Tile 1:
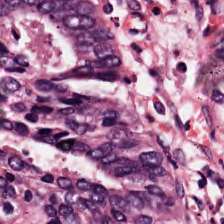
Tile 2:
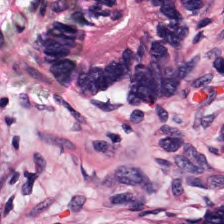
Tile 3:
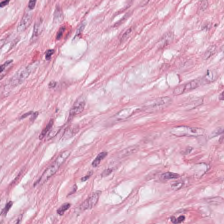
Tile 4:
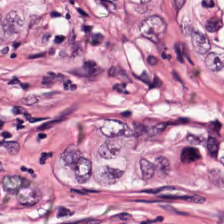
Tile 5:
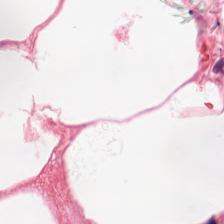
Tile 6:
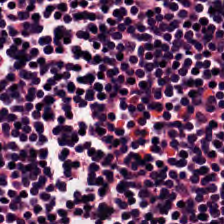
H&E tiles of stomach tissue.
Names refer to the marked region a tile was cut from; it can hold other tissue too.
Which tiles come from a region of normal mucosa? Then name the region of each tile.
None of them.
Tile 1: tumor epithelium.
Tile 2: tumor epithelium.
Tile 3: stroma.
Tile 4: tumor epithelium.
Tile 5: adipose tissue.
Tile 6: lymphocyte aggregate.